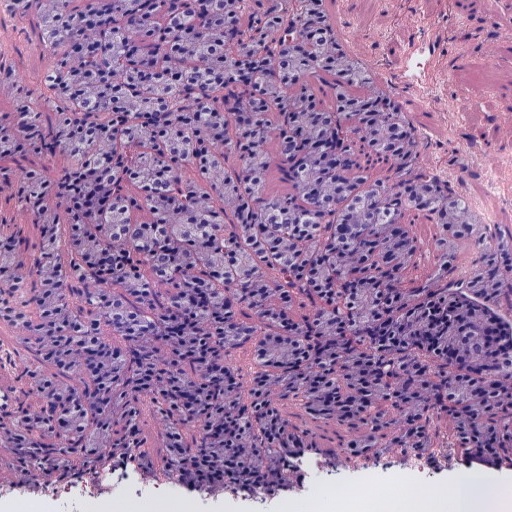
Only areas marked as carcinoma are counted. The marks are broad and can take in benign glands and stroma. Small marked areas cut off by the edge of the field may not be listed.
Prostate tissue from a needle core, H&E.
Diagnosis: adenocarcinoma of the prostate
Gleason pattern 5: about 85% of the tissue